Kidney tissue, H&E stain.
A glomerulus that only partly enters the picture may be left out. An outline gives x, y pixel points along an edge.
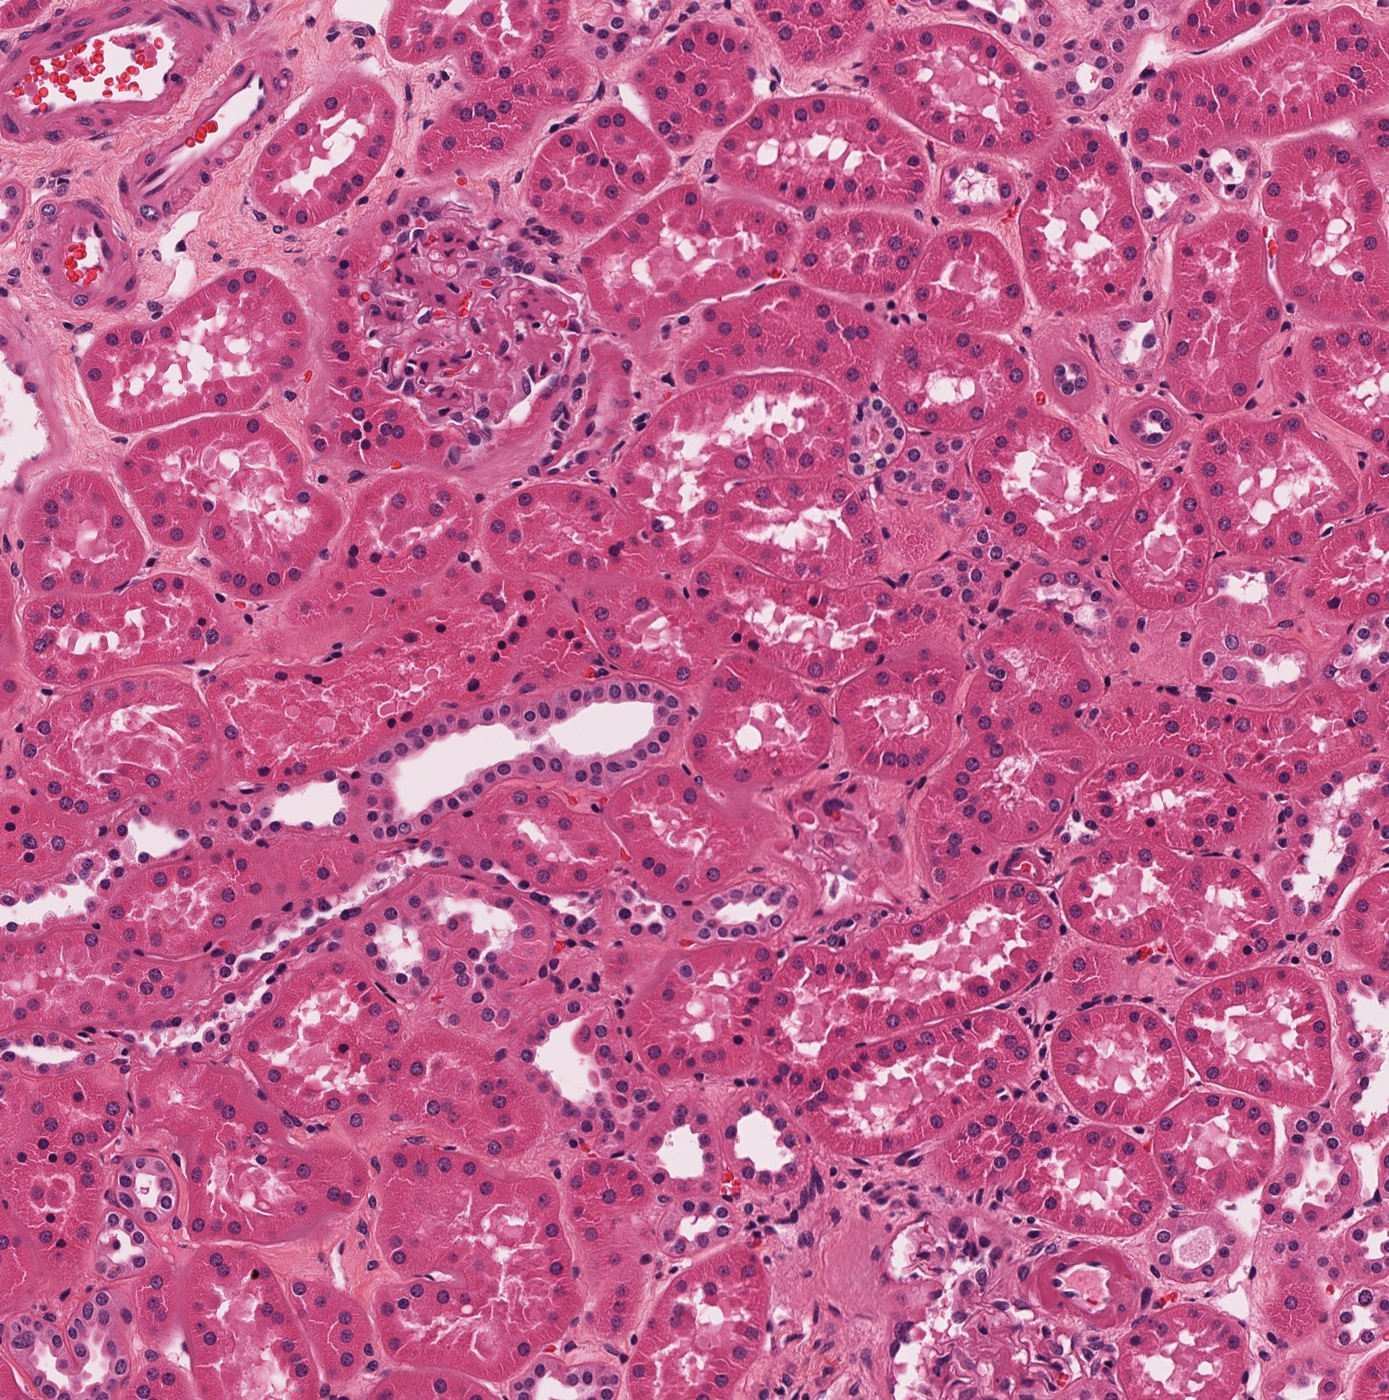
One non-sclerosed glomerulus.
Non-sclerosed:
- 450,208 406,226 370,261 352,329 355,359 379,405 413,438 462,446 511,432 577,359 592,308 565,266 527,236 480,211